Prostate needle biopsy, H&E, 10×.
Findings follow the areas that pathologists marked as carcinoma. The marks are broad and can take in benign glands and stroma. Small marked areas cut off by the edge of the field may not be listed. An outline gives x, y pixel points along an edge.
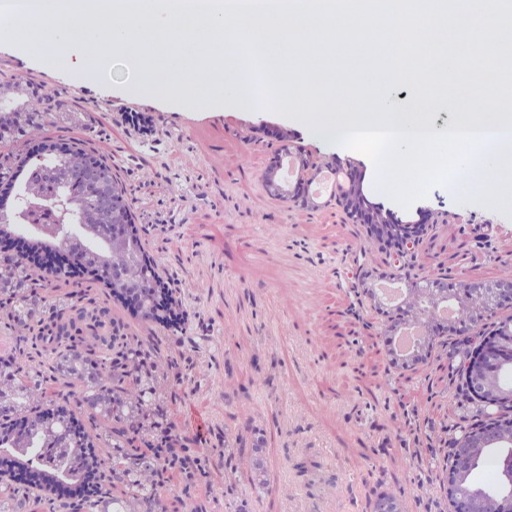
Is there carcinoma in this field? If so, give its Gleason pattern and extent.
Yes: adenocarcinoma, Gleason pattern 4.
Pattern 4 in about 25% of the tissue.
Pattern 4:
138,327 126,324 113,352 85,367 72,387 82,437 107,461 107,481 82,499 60,502 0,470 0,511 174,511 165,483 190,455 191,442 160,395 158,366
134,313 102,293 49,283 24,261 0,254 0,421 52,401 71,367 112,349 115,333 106,320
0,58 0,176 22,150 70,140 87,153 114,146 97,107
356,297 381,320 381,354 395,378 413,376 440,350 484,329 506,313 511,301 511,283 410,278 372,269 351,269